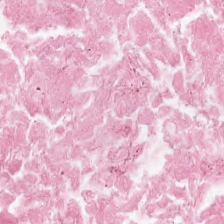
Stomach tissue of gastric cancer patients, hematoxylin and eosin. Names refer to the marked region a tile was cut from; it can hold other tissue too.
Tissue class: debris.
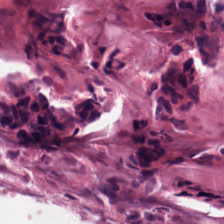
Tissue class: tumor epithelium.
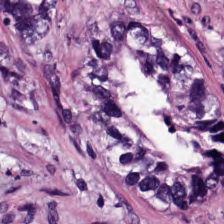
Tissue class: tumor epithelium.
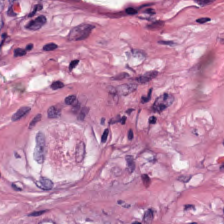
Tissue class: stroma.